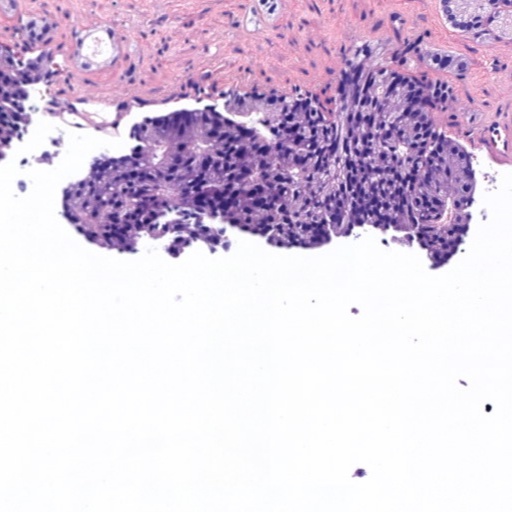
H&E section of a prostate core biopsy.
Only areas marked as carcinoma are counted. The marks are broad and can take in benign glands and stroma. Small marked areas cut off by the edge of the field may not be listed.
Diagnosis: prostatic adenocarcinoma
Gleason pattern 4: under 5% of the tissue